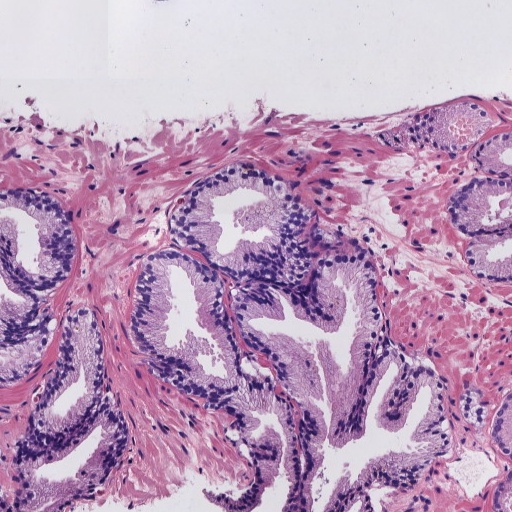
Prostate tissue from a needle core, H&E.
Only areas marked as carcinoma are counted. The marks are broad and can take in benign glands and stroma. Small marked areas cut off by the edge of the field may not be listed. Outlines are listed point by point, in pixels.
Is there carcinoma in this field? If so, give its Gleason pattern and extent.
Yes: adenocarcinoma of the prostate, Gleason pattern 3.
Pattern 3 in about 10% of the tissue.
Pattern 3:
(376, 136) (376, 146) (398, 157) (428, 151) (465, 161) (471, 176) (442, 202) (443, 223) (463, 242) (467, 276) (480, 285) (511, 288) (511, 125) (497, 105) (456, 99) (405, 116)
(511, 386) (495, 402) (488, 423) (494, 449) (508, 468) (491, 495) (492, 511) (511, 511)